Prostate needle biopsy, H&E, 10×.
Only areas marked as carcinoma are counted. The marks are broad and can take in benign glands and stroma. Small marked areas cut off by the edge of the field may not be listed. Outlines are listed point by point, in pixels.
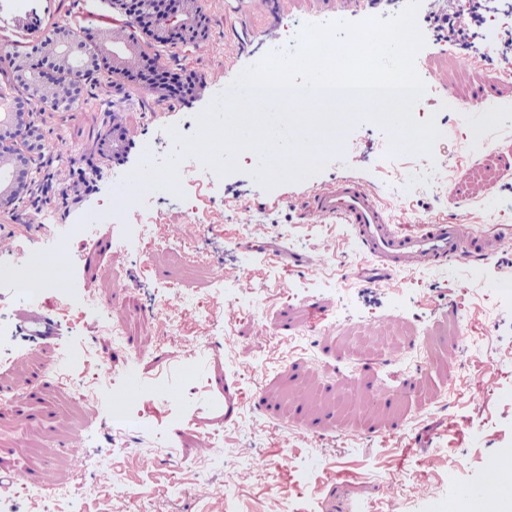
Adenocarcinoma of the prostate, Gleason pattern 4 in about 20% of the tissue.
Cribriform pattern: absent.
Pattern 4:
0,251 23,235 27,211 84,195 136,126 198,93 223,10 256,5 261,30 275,30 310,0 42,0 23,12 0,0